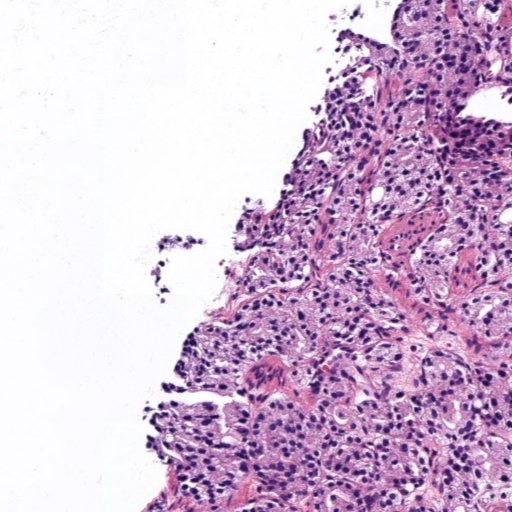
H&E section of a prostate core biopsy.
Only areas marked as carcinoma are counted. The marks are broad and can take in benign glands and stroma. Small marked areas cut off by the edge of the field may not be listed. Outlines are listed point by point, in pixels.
Adenocarcinoma of the prostate, Gleason pattern 4 in about 85% of the tissue.
Cribriform pattern: absent.
Pattern 4:
(511, 0) (454, 5) (354, 110) (201, 370) (201, 447) (159, 511) (511, 511) (511, 118) (471, 111) (511, 107)